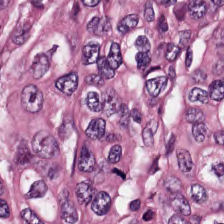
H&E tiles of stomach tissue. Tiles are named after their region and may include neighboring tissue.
Tissue class: tumor epithelium.
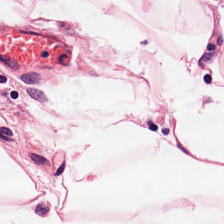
Tissue class: adipose tissue.
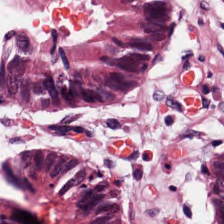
Tissue class: tumor epithelium.
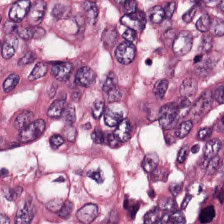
Tissue class: tumor epithelium.
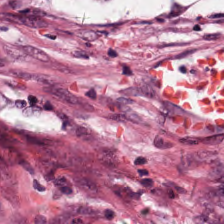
Tissue class: stroma.
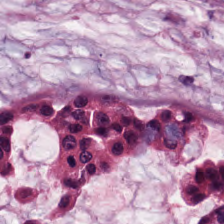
Tissue class: mucin.